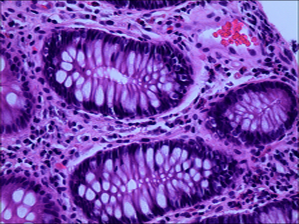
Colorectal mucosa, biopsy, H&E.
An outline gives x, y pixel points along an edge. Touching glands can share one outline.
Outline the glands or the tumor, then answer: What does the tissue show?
Crypts:
(0, 49) (0, 132) (11, 132) (26, 126) (31, 95) (24, 77)
(0, 176) (0, 223) (60, 223) (58, 207) (39, 185) (20, 177) (5, 179)
(43, 41) (43, 77) (69, 108) (144, 117) (178, 105) (192, 82) (191, 67) (167, 42) (65, 27)
(242, 171) (200, 137) (173, 139) (161, 148) (141, 142) (99, 151) (75, 166) (70, 187) (75, 204) (97, 223) (144, 223) (227, 195)
(107, 0) (116, 7) (127, 5) (130, 8) (138, 10) (170, 6) (177, 3) (177, 0)
(298, 205) (287, 199) (274, 200) (233, 215) (211, 216) (201, 223) (298, 223)
(291, 87) (273, 81) (231, 90) (204, 110) (214, 118) (220, 138) (237, 136) (246, 146) (260, 150) (283, 134) (298, 112)
Bland colorectal crypts without dysplasia.